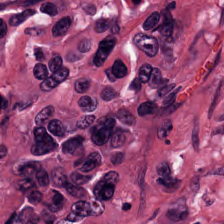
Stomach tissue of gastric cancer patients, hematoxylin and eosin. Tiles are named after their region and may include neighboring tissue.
Region of tumor epithelium.
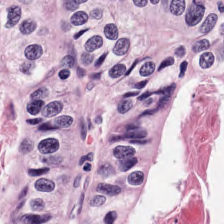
Region of tumor epithelium.
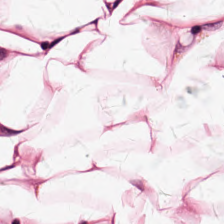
Region of adipose tissue.
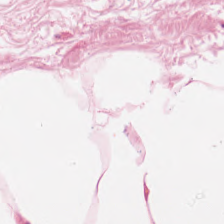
Region of adipose tissue.